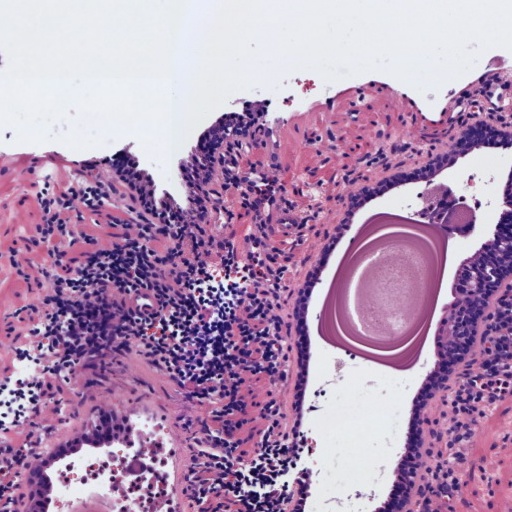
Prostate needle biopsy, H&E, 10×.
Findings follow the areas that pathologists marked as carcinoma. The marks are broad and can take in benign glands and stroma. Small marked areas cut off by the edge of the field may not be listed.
Benign prostatic tissue; no carcinoma.